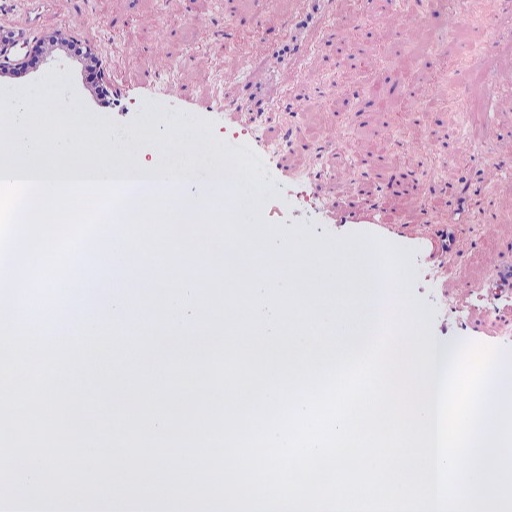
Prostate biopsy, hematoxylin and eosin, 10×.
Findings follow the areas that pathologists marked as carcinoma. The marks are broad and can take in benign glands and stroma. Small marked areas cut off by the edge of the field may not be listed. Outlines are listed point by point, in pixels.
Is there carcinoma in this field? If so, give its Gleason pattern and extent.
Benign prostatic tissue; no carcinoma.